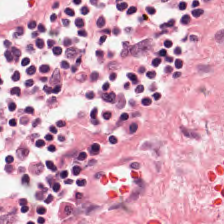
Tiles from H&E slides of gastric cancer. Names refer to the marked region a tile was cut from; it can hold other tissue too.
Tissue type: lymphocyte aggregate.